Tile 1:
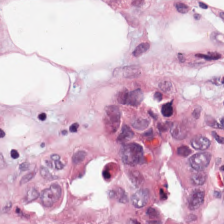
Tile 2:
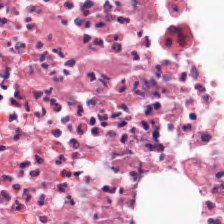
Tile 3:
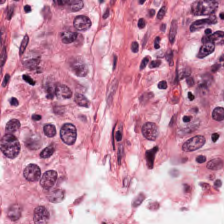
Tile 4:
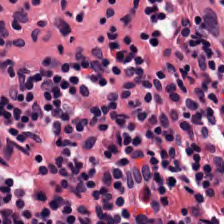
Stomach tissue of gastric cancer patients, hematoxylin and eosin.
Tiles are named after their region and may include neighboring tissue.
Tile 1: tumor epithelium.
Tile 2: debris.
Tile 3: tumor epithelium.
Tile 4: lymphocyte aggregate.